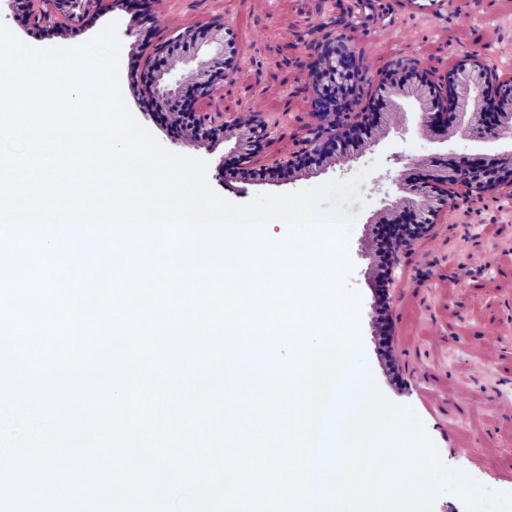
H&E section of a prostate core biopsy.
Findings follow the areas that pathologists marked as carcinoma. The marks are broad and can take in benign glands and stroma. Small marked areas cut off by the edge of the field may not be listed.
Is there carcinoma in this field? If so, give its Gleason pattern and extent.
No carcinoma. Benign prostate.